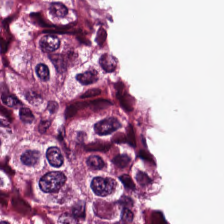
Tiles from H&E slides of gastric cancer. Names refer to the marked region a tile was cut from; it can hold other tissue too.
Tissue type: tumor epithelium.
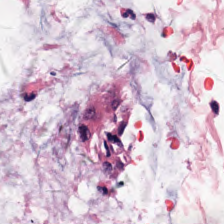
Tissue type: mucin.
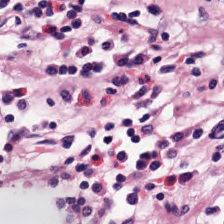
Tissue type: lymphocyte aggregate.
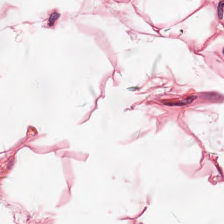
Tissue type: adipose tissue.